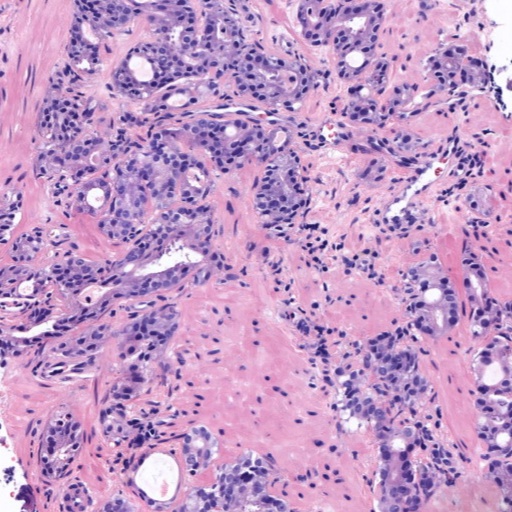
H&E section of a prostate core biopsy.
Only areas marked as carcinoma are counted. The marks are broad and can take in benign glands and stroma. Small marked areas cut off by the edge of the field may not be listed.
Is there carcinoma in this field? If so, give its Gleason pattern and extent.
Yes: prostatic adenocarcinoma, Gleason pattern 4.
Pattern 4 in nearly all of the tissue.